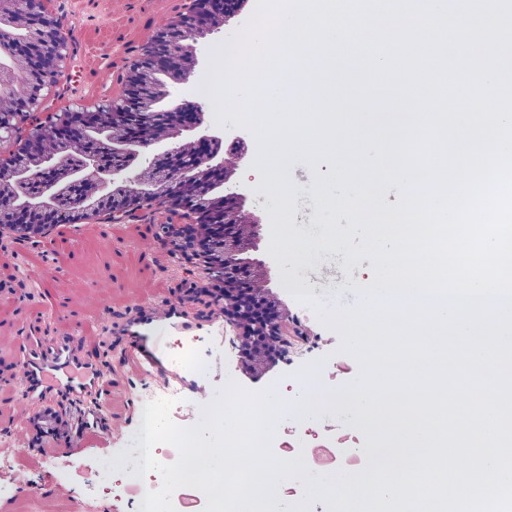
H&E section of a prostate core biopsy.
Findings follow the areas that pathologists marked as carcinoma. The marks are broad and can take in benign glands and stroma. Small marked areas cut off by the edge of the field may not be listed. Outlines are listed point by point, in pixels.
Benign prostatic tissue; no carcinoma.